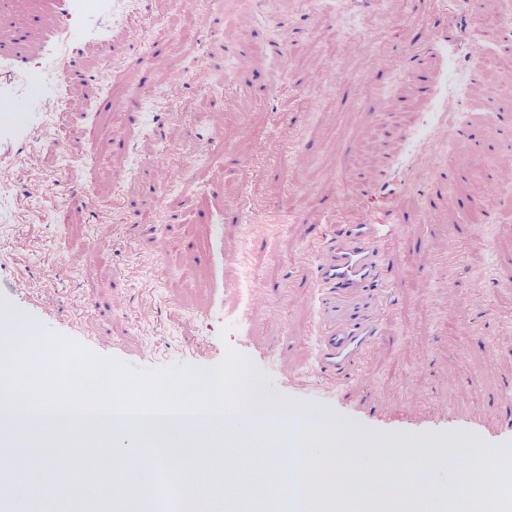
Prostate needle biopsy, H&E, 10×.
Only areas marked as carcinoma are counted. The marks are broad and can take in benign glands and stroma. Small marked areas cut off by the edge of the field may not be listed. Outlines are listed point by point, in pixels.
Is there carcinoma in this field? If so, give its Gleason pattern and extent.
No carcinoma. Benign prostate.